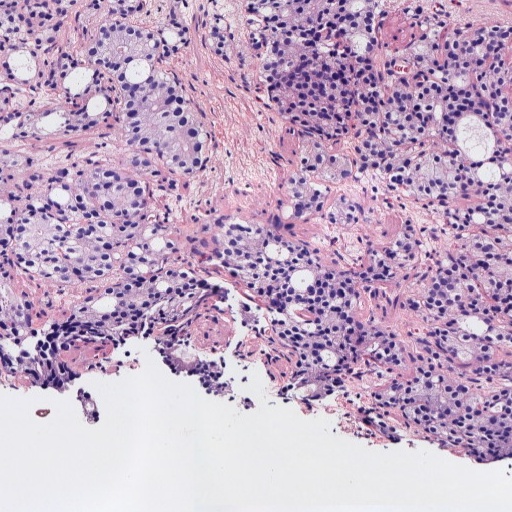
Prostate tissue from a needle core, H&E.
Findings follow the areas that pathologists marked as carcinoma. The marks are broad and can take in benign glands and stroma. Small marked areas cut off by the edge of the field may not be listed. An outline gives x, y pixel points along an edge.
Prostatic adenocarcinoma, Gleason pattern 4 in nearly all of the tissue.
Pattern 4:
0,0 0,360 205,330 511,453 511,0